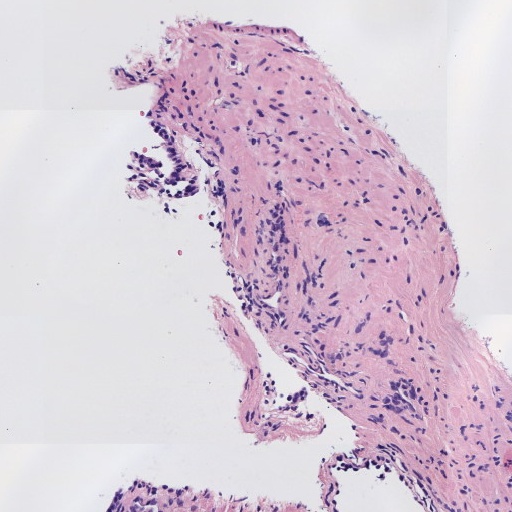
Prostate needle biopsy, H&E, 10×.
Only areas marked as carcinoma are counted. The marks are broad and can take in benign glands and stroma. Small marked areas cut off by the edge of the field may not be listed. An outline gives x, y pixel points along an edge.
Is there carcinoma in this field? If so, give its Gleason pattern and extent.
Benign prostatic tissue; no carcinoma.